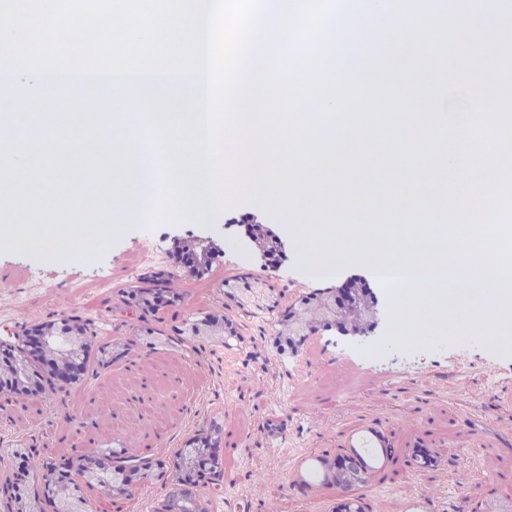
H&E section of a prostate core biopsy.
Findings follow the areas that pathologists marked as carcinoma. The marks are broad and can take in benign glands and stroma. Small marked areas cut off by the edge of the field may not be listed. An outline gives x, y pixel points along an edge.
Diagnosis: adenocarcinoma of the prostate
Gleason pattern 3: about 70% of the tissue
Pattern 3:
0,322 0,400 40,398 49,408 0,464 0,511 511,511 511,492 469,509 446,504 449,452 374,417 342,424 255,488 245,484 253,465 300,438 297,421 274,417 271,405 301,358 378,317 366,291 220,277 219,256 184,234 51,320